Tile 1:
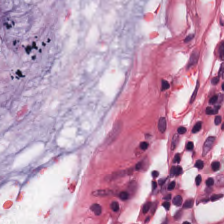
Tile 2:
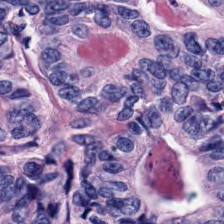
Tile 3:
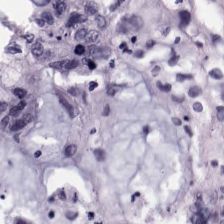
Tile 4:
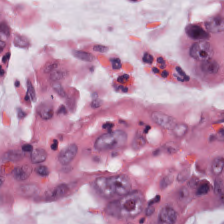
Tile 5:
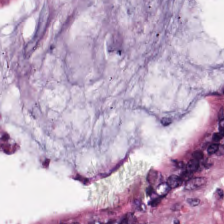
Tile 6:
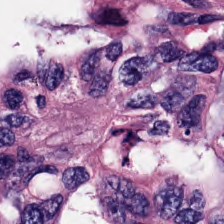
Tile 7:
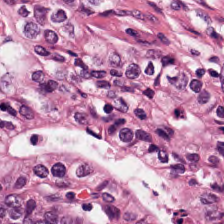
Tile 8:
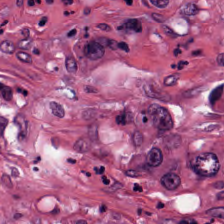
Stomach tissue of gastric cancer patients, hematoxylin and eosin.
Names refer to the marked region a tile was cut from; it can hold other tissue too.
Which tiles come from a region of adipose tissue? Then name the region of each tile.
None of them.
Tile 1: mucus.
Tile 2: tumor epithelium.
Tile 3: mucus.
Tile 4: tumor epithelium.
Tile 5: mucus.
Tile 6: tumor epithelium.
Tile 7: tumor epithelium.
Tile 8: tumor epithelium.